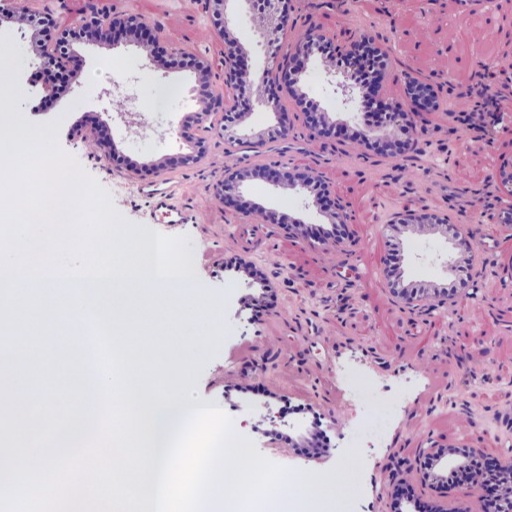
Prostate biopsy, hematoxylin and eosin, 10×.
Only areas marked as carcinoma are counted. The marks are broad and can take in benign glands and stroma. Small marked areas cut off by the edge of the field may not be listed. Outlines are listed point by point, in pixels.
Benign prostatic tissue; no carcinoma.